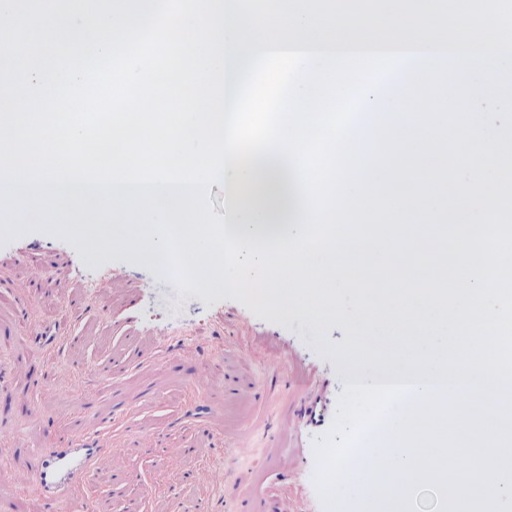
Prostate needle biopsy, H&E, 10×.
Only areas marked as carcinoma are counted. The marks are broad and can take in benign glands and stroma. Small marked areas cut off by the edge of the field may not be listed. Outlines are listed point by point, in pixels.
Benign prostatic tissue; no carcinoma.